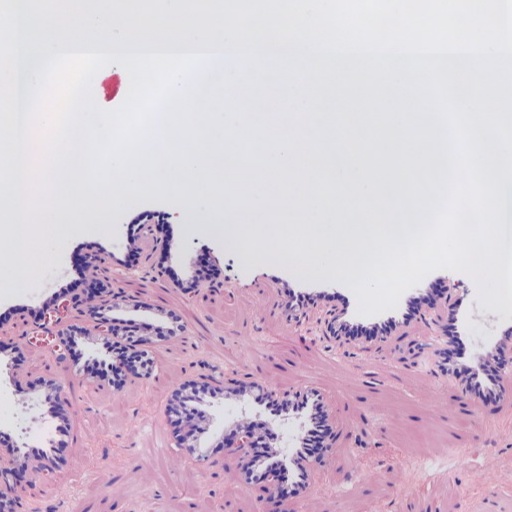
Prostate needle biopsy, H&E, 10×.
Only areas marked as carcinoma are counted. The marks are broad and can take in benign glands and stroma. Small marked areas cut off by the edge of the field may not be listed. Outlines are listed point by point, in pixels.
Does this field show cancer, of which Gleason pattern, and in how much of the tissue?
Benign prostatic tissue; no carcinoma.